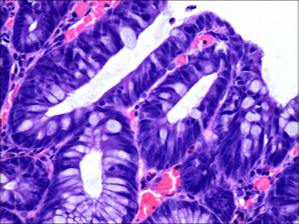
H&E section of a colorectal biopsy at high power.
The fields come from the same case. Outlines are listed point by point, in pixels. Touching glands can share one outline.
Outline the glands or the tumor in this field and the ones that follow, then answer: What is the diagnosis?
Glands in the picture above:
(2, 44) (0, 44) (0, 106) (7, 90) (8, 74) (11, 67) (11, 57)
(0, 161) (0, 205) (10, 208) (33, 207) (47, 186) (46, 172) (40, 162) (29, 157)
(27, 71) (8, 117) (14, 142) (45, 148) (72, 136) (51, 157) (54, 176) (31, 223) (130, 223) (137, 152) (129, 120) (116, 108) (133, 103) (201, 30) (212, 31) (226, 47) (190, 54) (187, 64) (151, 91) (138, 118) (147, 166) (165, 169) (217, 114) (217, 137) (197, 148) (179, 171) (183, 186) (201, 204) (168, 199) (141, 223) (228, 223) (235, 206) (227, 179) (247, 174) (259, 156) (276, 165) (298, 142) (298, 94) (285, 106) (270, 97) (260, 75) (261, 49) (209, 11) (175, 25) (133, 71) (95, 102) (68, 113) (45, 114) (122, 47) (123, 28) (138, 35) (167, 0) (121, 0)
(17, 50) (27, 53) (42, 47) (60, 19) (71, 9) (74, 0) (19, 0) (12, 37)
(298, 157) (272, 184) (265, 201) (248, 223) (298, 223)
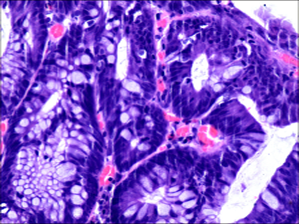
Glands in the picture above:
(43, 0) (0, 0) (12, 28) (0, 56) (0, 120) (18, 103) (40, 62) (47, 35)
(144, 0) (49, 0) (52, 17) (70, 25) (50, 41) (8, 122) (0, 223) (86, 222) (105, 154) (99, 109) (120, 171) (163, 141) (152, 13)
(151, 0) (172, 18) (173, 112) (219, 129) (226, 141) (203, 157) (176, 147) (144, 162) (115, 188) (110, 223) (219, 223) (237, 170) (264, 134) (237, 96) (273, 115) (274, 125) (298, 121) (298, 33) (278, 19) (265, 29) (230, 0)
(298, 143) (276, 170) (253, 209) (237, 223) (298, 223)
High-grade intraepithelial neoplasia.